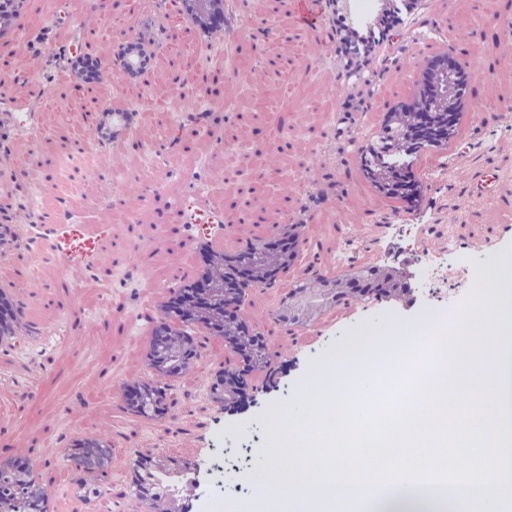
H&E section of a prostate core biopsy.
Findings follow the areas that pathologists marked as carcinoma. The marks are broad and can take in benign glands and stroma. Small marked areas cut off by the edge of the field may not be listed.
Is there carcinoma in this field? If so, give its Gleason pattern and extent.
Yes: prostatic adenocarcinoma, Gleason pattern 3.
Pattern 3 in about 35% of the tissue.